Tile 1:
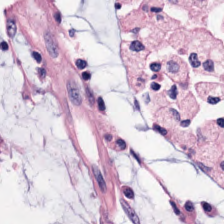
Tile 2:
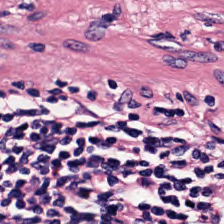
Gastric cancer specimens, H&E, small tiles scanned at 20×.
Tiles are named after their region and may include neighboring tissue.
Tile 1: normal gastric mucosa.
Tile 2: lymphocyte aggregate.